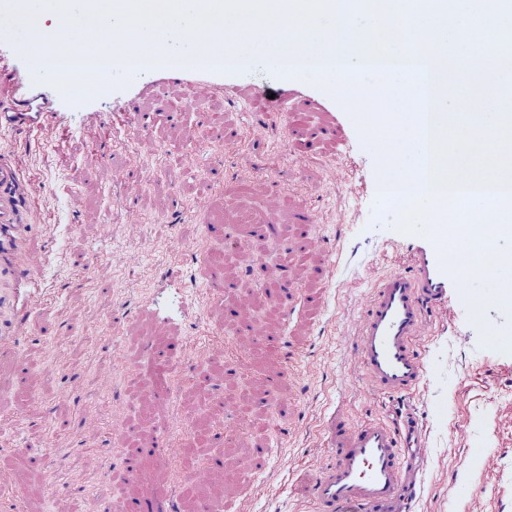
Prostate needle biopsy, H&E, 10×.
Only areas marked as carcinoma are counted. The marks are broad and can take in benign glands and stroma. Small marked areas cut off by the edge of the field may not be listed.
Benign prostatic tissue; no carcinoma.